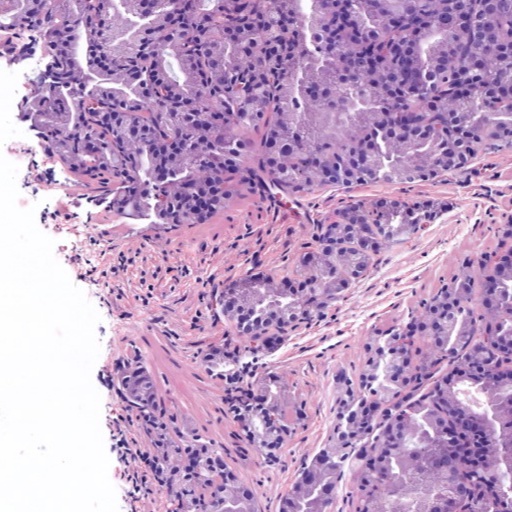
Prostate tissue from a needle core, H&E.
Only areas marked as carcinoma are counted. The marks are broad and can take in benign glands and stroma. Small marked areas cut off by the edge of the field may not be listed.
Adenocarcinoma, Gleason pattern 4 in about 90% of the tissue.